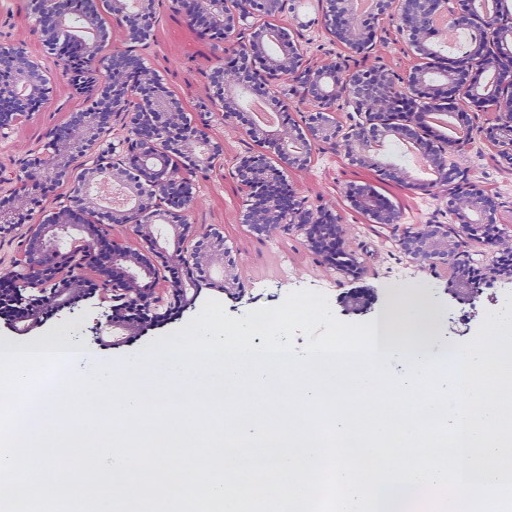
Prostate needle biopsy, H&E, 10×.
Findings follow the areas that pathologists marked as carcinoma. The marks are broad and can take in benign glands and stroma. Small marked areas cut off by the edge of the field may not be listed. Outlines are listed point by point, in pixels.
Prostatic adenocarcinoma, Gleason pattern 3 in nearly all of the tissue.
Pattern 3:
0,0 0,287 140,302 205,265 350,309 382,281 455,309 511,287 511,0